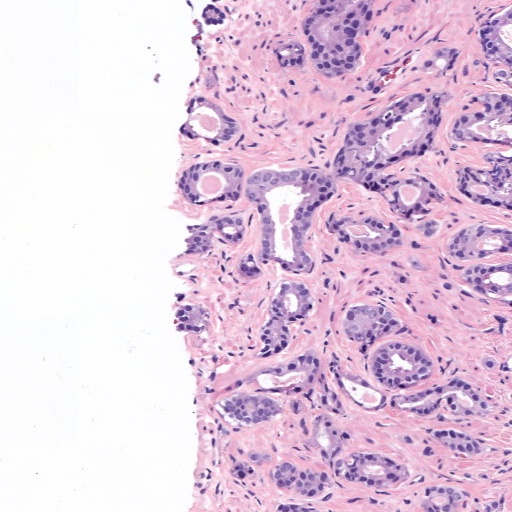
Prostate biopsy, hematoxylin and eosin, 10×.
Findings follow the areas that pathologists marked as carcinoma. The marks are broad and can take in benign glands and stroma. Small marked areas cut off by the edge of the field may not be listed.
Prostatic adenocarcinoma, Gleason pattern 3 in about 40% of the tissue.